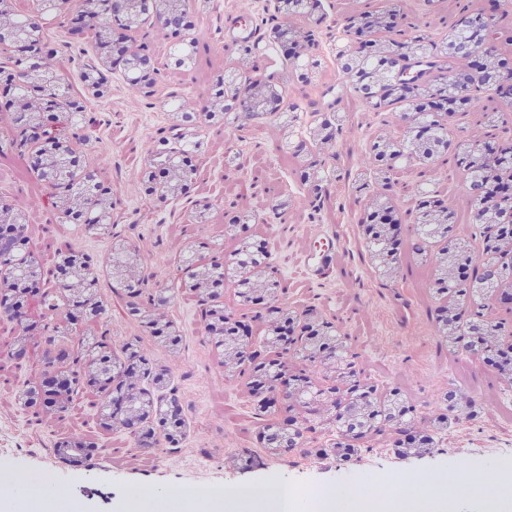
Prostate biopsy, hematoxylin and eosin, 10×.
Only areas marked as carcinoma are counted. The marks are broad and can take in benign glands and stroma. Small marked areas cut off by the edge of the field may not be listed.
Adenocarcinoma of the prostate, Gleason pattern 4 in nearly all of the tissue.